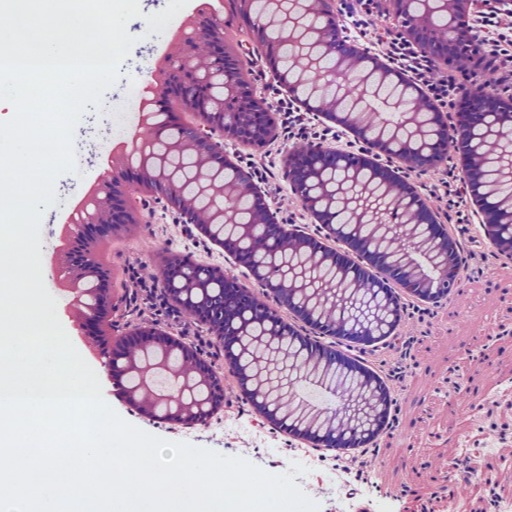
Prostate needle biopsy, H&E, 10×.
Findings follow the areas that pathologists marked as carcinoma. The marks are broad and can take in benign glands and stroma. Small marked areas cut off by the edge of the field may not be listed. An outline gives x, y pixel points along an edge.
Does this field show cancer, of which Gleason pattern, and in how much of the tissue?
Benign prostatic tissue; no carcinoma.